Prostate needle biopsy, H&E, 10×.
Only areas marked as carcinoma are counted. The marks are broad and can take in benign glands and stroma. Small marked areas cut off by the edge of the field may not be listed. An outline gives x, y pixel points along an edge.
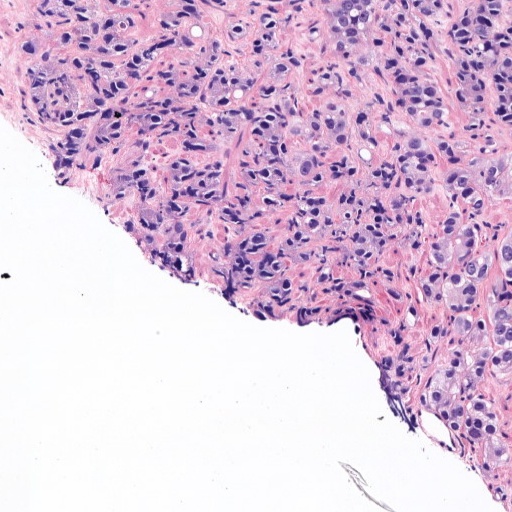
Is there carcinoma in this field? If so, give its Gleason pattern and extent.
Yes: prostatic adenocarcinoma, Gleason pattern 5.
Pattern 5 in about 80% of the tissue.
Pattern 5:
28,0 53,46 26,125 71,183 258,305 356,300 410,405 452,414 449,270 489,129 511,160 511,0